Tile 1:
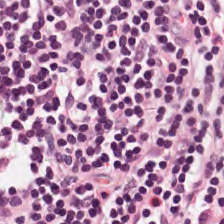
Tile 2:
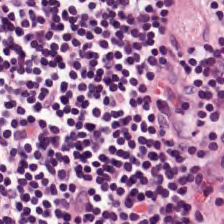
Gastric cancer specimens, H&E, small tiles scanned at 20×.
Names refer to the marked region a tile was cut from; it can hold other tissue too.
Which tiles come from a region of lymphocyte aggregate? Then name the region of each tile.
Tiles 1 and 2.
Tile 1: lymphocyte aggregate.
Tile 2: lymphocyte aggregate.